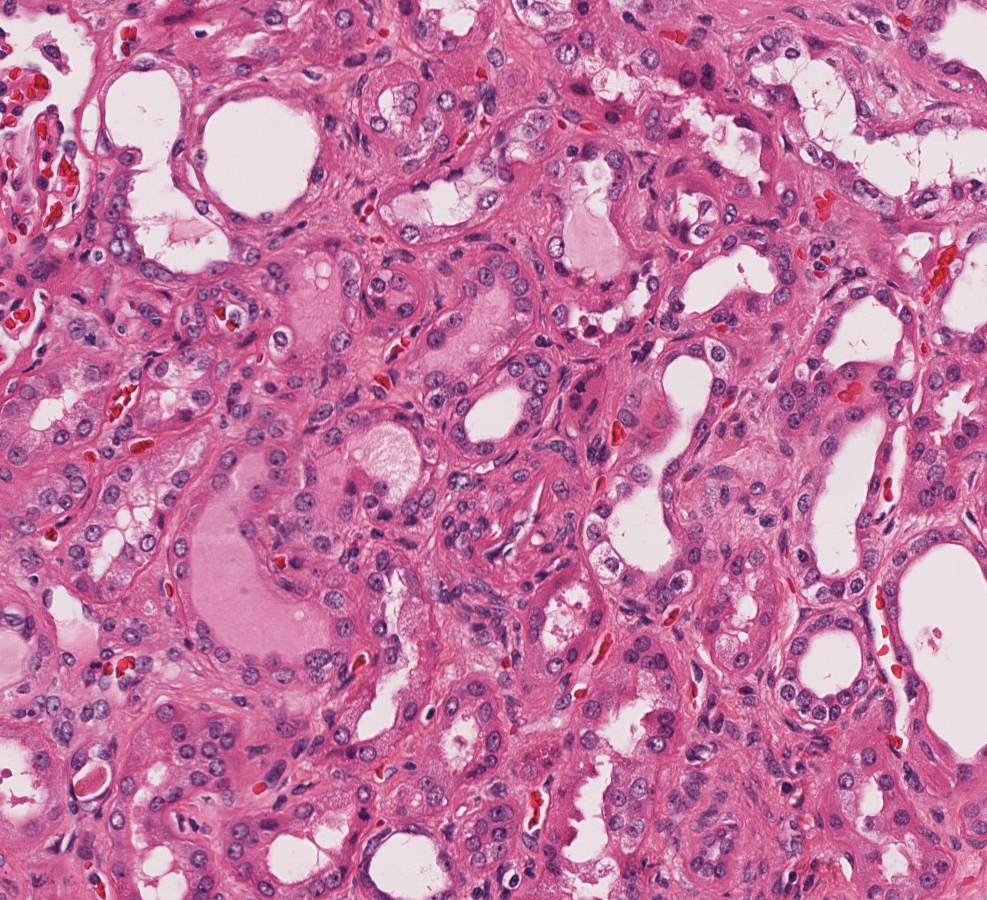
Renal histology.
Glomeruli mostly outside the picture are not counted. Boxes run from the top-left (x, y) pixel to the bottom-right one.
One normal glomerulus.
Normal:
- (0, 0) to (136, 397) (cut by the edge)